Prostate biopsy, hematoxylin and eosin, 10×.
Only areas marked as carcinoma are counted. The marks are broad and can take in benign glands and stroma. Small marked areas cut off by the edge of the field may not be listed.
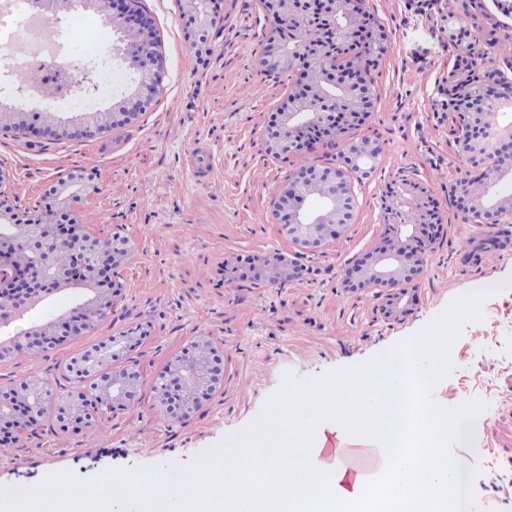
Prostatic adenocarcinoma, Gleason pattern 4 in about 80% of the tissue.